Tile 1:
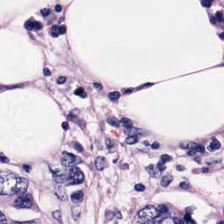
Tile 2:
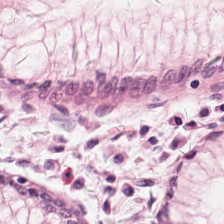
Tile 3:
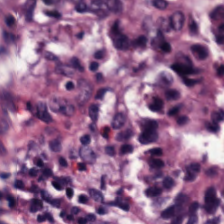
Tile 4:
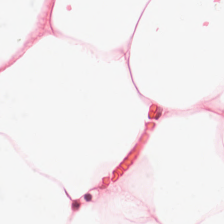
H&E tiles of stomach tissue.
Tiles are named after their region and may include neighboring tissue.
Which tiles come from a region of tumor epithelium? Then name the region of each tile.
Tile 3.
Tile 1: adipose tissue.
Tile 2: normal gastric mucosa.
Tile 3: tumor epithelium.
Tile 4: adipose tissue.